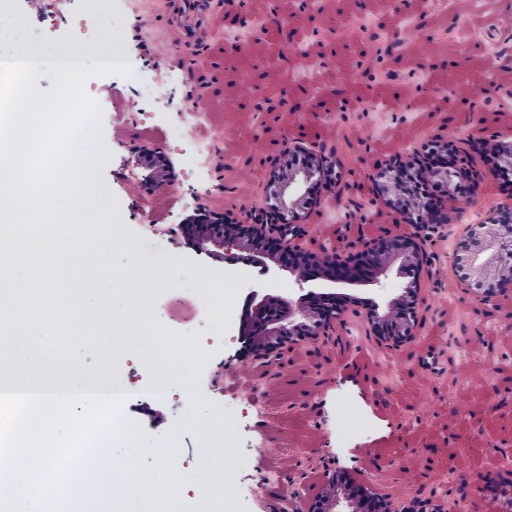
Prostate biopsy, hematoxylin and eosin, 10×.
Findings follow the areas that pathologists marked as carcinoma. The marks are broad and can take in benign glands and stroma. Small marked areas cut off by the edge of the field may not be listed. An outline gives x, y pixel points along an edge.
No carcinoma. Benign prostate.